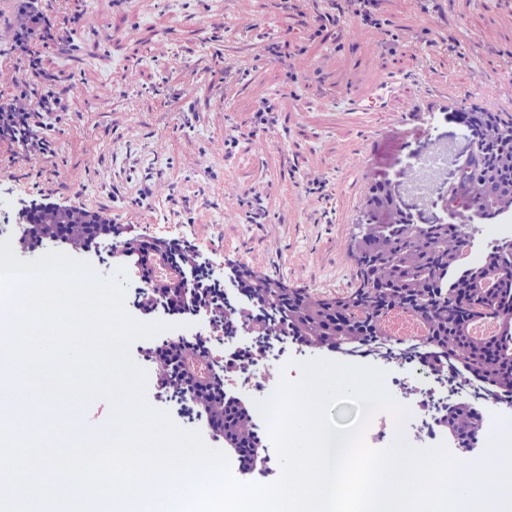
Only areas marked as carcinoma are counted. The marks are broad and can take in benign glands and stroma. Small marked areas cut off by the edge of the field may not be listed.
H&E section of a prostate core biopsy.
Diagnosis: prostatic adenocarcinoma
Gleason pattern 4: about 35% of the tissue
No cribriform glands.